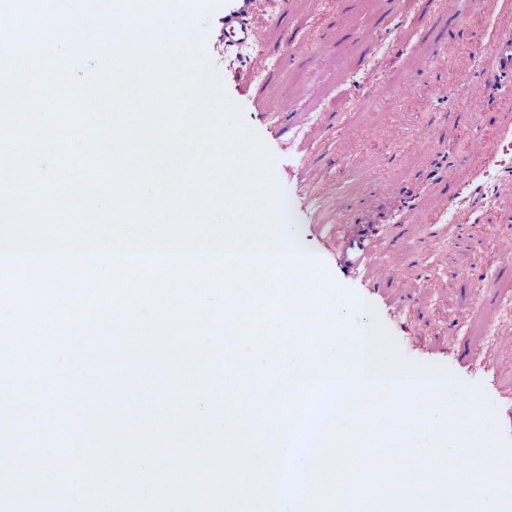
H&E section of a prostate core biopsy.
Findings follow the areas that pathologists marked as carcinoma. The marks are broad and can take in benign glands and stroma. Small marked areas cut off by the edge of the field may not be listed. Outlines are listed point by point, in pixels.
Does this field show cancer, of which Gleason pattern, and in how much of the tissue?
Benign prostatic tissue; no carcinoma.